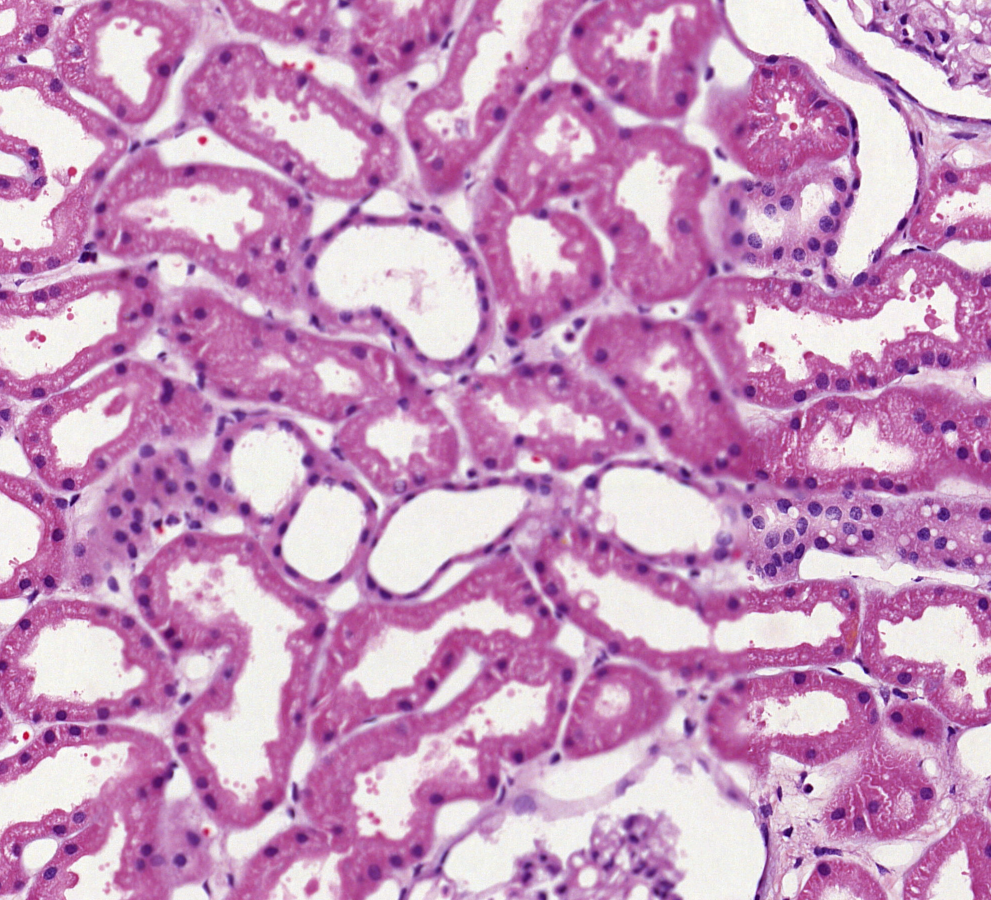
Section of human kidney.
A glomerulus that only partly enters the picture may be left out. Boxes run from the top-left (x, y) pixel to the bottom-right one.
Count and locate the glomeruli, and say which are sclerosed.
One non-sclerosed glomerulus.
Non-sclerosed:
- (374, 709) to (793, 899) (cut by the edge)